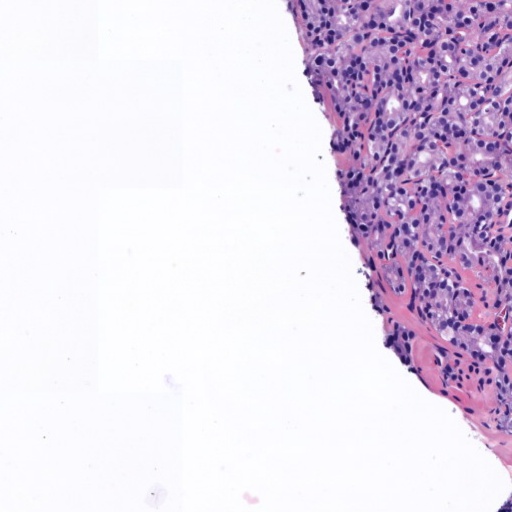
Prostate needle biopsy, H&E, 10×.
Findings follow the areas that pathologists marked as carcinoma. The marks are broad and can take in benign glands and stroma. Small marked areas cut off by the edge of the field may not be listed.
Diagnosis: prostatic adenocarcinoma
Gleason pattern 4: about 90% of the tissue
No cribriform glands.